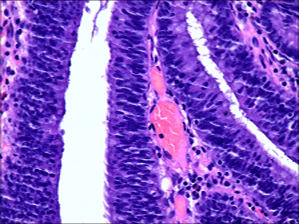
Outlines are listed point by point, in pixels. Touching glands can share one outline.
Colorectal mucosa, biopsy, H&E.
Impression: high-grade intraepithelial neoplasia.
Glands:
26,0 33,10 32,31 15,97 23,120 0,172 0,223 60,223 59,125 69,60 88,0
118,0 109,27 112,57 107,71 111,87 106,153 110,223 176,223 159,185 158,159 147,128 146,35 154,0
160,0 158,58 167,85 211,161 269,218 298,223 297,174 269,158 256,138 234,121 229,101 196,58 196,47 186,30 186,13 190,11 201,22 210,57 246,117 297,163 298,99 278,87 252,59 229,0
196,204 196,223 260,223 250,210 224,192 204,191
265,0 261,19 270,38 282,52 298,62 298,0